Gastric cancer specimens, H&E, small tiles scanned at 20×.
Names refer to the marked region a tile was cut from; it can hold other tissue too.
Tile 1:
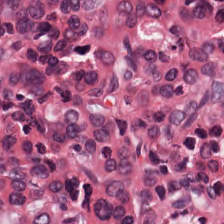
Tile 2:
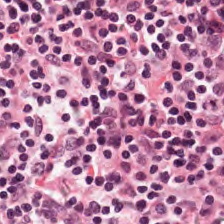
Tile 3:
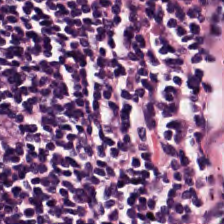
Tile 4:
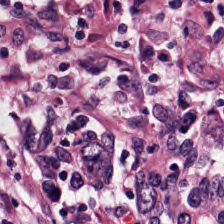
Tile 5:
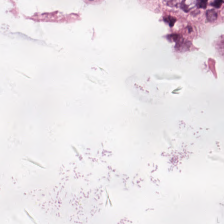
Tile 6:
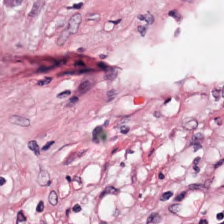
Tile 1: tumor epithelium.
Tile 2: lymphocyte aggregate.
Tile 3: lymphocyte aggregate.
Tile 4: tumor epithelium.
Tile 5: mucin.
Tile 6: stroma.